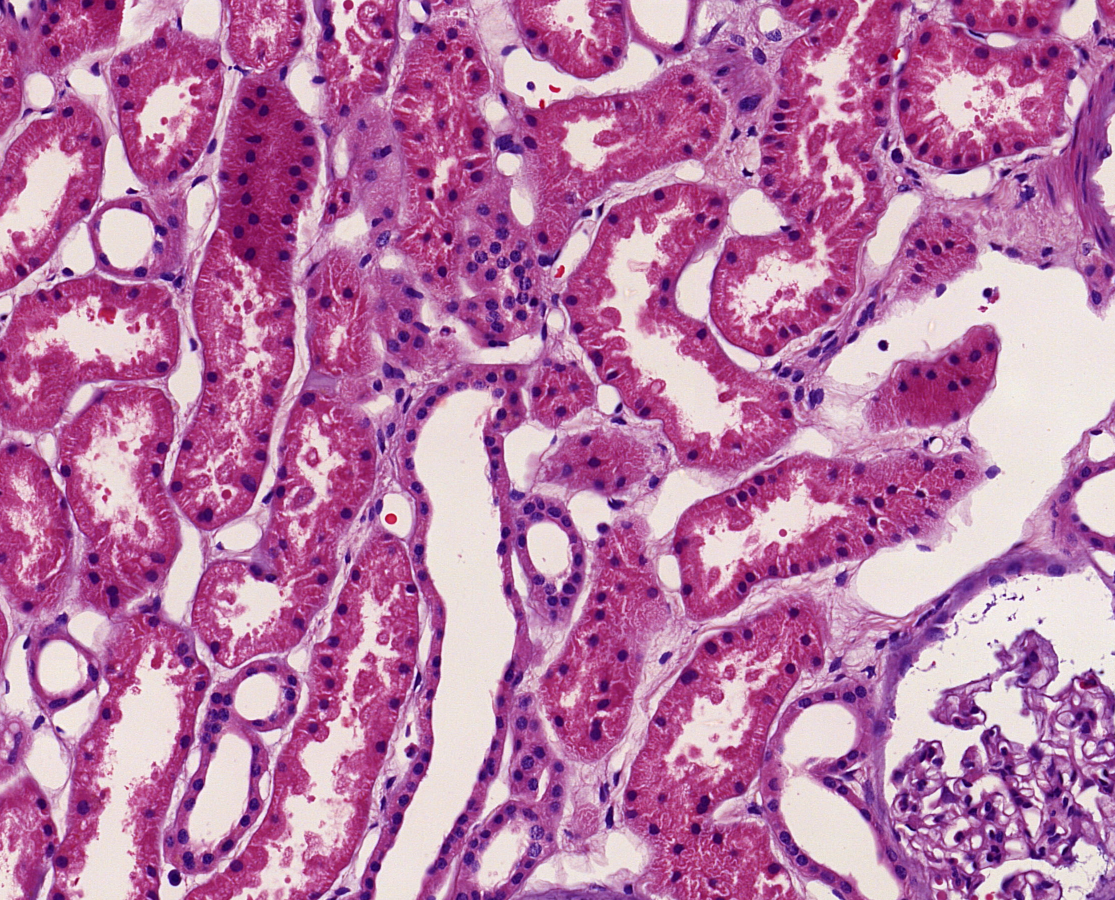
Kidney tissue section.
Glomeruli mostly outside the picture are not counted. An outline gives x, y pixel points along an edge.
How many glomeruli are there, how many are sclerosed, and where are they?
One normal glomerulus.
Normal:
- (1060, 547) (956, 585) (872, 659) (859, 770) (886, 874) (918, 899) (1114, 899) (1114, 621) (cut by the edge)